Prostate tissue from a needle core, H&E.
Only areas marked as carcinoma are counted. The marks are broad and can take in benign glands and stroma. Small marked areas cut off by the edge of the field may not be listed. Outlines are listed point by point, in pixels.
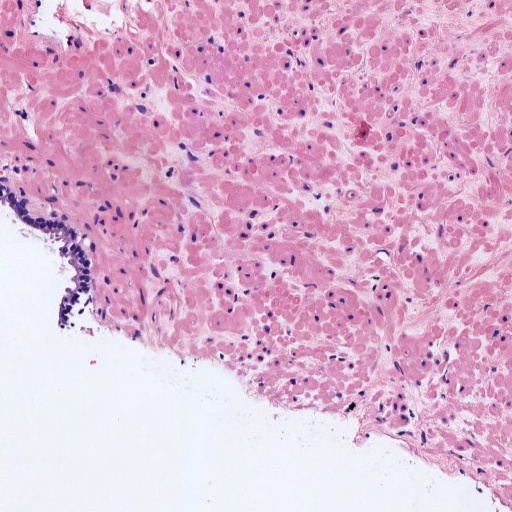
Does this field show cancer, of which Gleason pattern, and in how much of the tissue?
Benign prostatic tissue; no carcinoma.